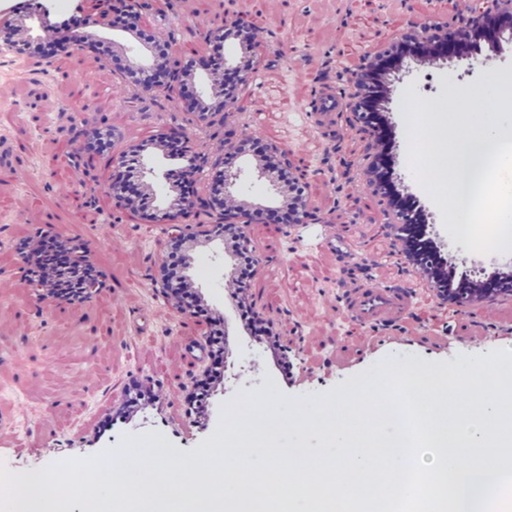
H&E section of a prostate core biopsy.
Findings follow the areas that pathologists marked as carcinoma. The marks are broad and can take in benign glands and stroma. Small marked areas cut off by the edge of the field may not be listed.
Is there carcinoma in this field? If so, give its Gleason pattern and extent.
Benign prostatic tissue; no carcinoma.